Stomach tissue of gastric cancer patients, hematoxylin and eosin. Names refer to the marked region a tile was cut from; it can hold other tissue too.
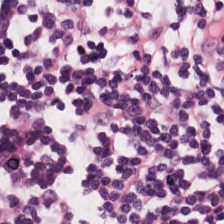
Lymphocyte aggregate.
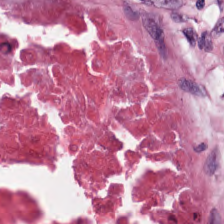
Debris.
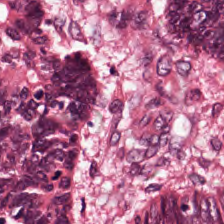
Tumor epithelium.
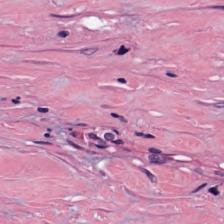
Stroma.